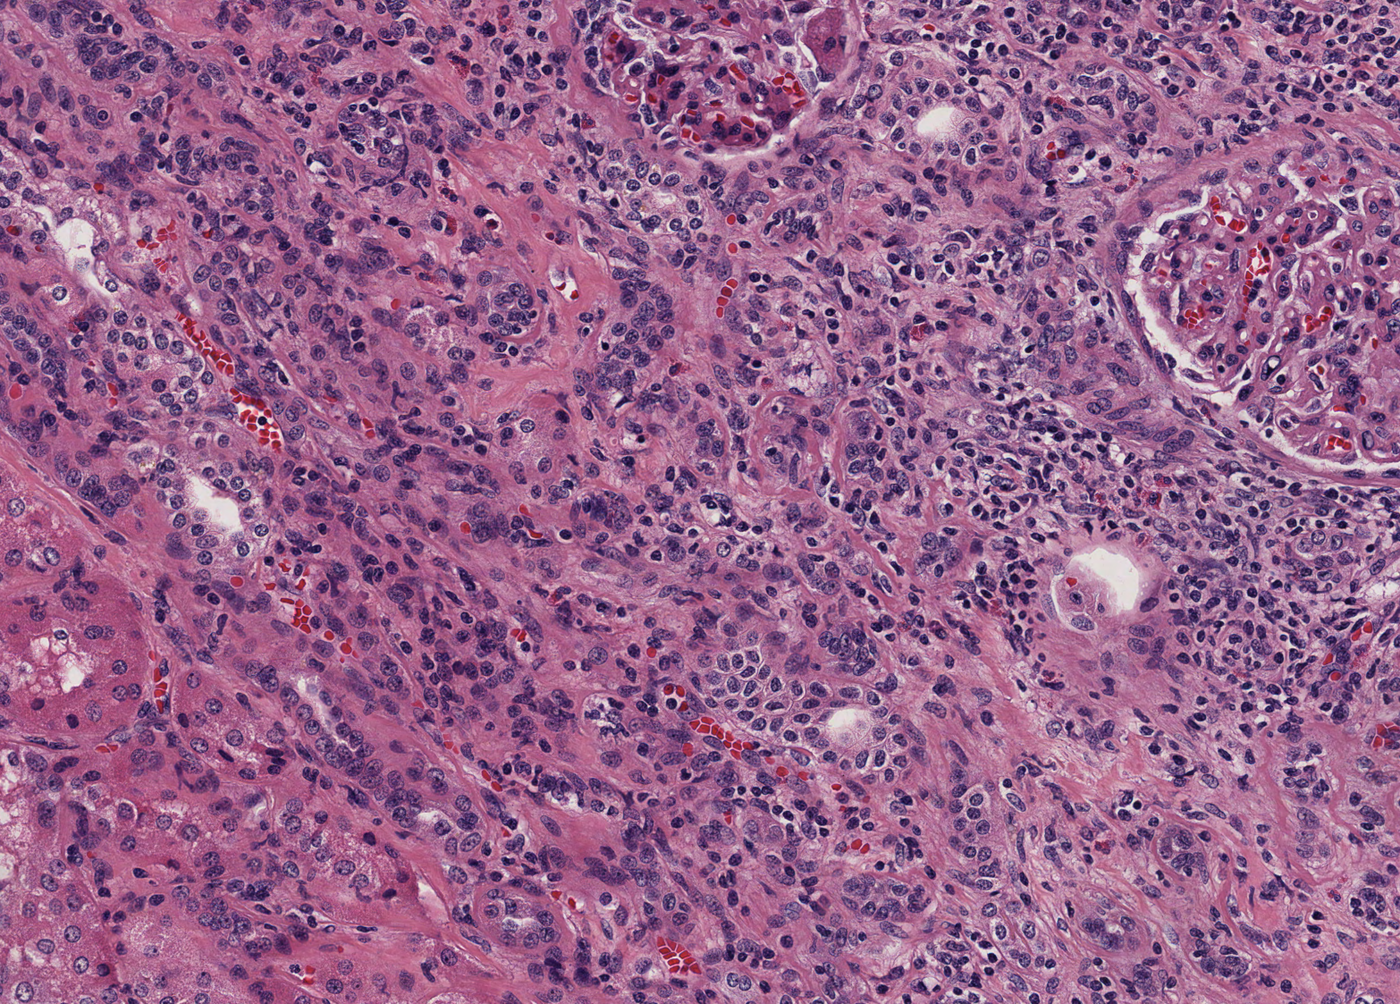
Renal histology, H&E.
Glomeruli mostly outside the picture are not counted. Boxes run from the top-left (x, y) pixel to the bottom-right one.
2 glomeruli, none sclerotic.
Non-sclerosed:
- (557, 0) to (877, 170) (cut by the edge)
- (1100, 134) to (1399, 489) (cut by the edge)